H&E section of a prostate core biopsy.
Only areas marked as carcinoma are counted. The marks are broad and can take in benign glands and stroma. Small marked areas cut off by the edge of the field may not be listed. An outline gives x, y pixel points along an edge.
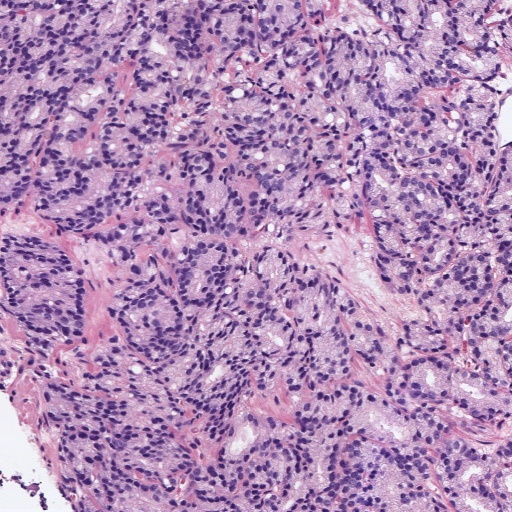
Diagnosis: adenocarcinoma
Gleason pattern 4: nearly all of the tissue
No cribriform glands.
Pattern 4:
0,0 0,398 51,488 8,475 66,511 511,511 511,0